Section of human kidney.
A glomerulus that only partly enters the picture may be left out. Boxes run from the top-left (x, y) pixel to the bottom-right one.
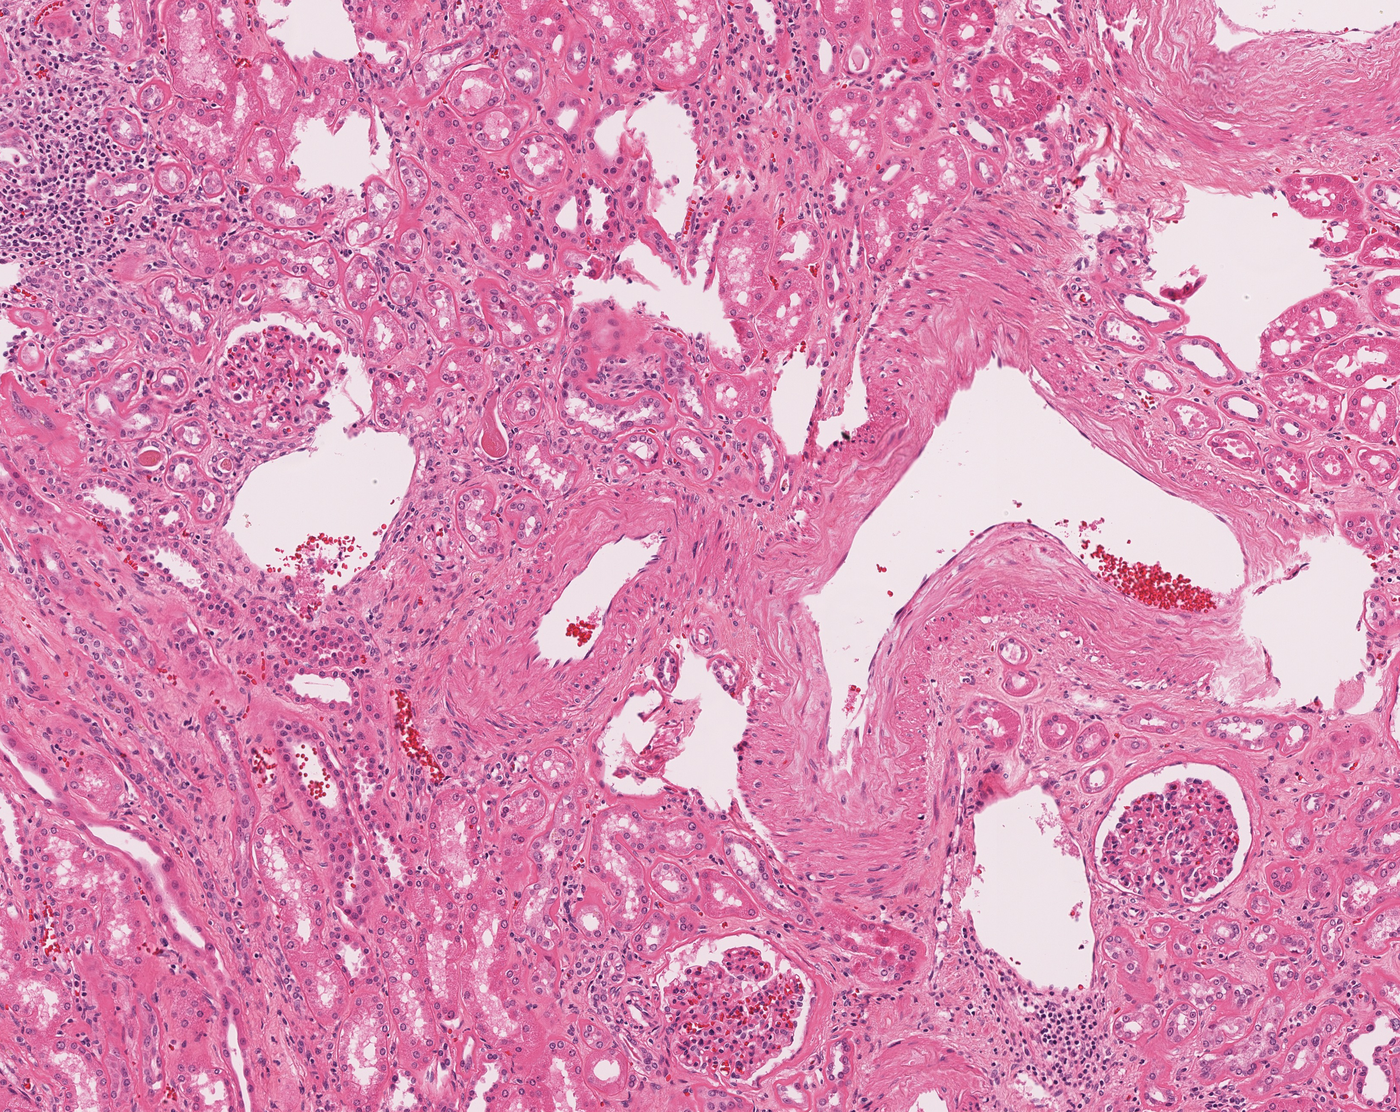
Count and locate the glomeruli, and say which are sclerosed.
3 glomeruli, none sclerosed.
Normal:
- (209, 302) to (381, 441)
- (652, 926) to (827, 1090)
- (1082, 750) to (1262, 915)